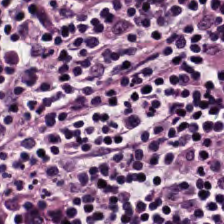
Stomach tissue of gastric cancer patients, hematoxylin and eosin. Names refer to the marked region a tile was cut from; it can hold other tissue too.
Region of lymphocyte aggregate.